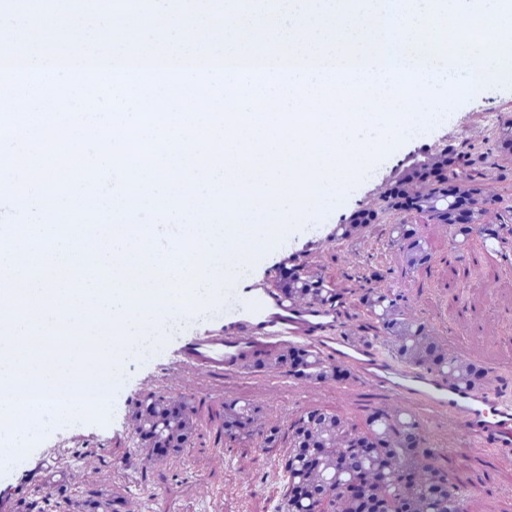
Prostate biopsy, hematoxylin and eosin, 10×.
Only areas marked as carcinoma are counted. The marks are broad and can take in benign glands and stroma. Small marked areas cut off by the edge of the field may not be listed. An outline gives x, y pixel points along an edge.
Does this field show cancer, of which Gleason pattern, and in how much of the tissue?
Yes: prostatic adenocarcinoma, Gleason pattern 4.
Pattern 4 in nearly all of the tissue.
Pattern 4:
511,124 246,283 262,318 138,370 118,425 62,431 0,511 511,511